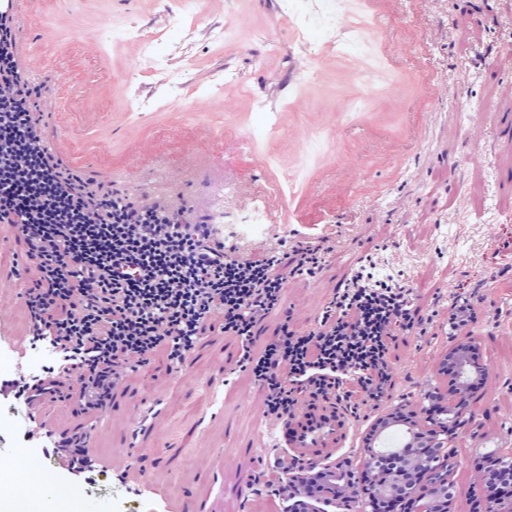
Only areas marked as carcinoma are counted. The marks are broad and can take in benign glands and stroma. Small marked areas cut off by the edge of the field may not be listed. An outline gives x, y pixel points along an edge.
Prostate needle biopsy, H&E, 10×.
Prostatic adenocarcinoma, Gleason pattern 4 in about 5% of the tissue.
No cribriform glands.
Pattern 4:
511,449 484,454 468,441 448,441 407,415 386,415 373,423 357,449 284,483 276,509 511,511